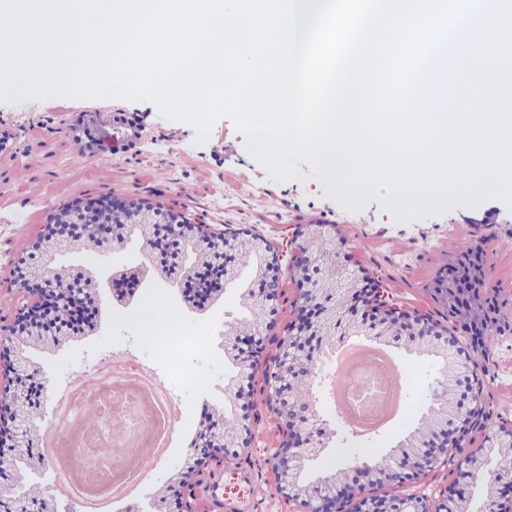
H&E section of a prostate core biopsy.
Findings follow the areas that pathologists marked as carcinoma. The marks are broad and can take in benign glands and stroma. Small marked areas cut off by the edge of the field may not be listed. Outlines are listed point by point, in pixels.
Diagnosis: adenocarcinoma of the prostate
Gleason pattern 4: under 5% of the tissue
Pattern 4:
(143, 131) (134, 120) (107, 110) (72, 113) (70, 116) (39, 115) (31, 119) (6, 120) (0, 117) (0, 158) (7, 155) (7, 151) (21, 139) (36, 133) (67, 136) (72, 140) (73, 153) (83, 160) (114, 160) (136, 152) (143, 141)